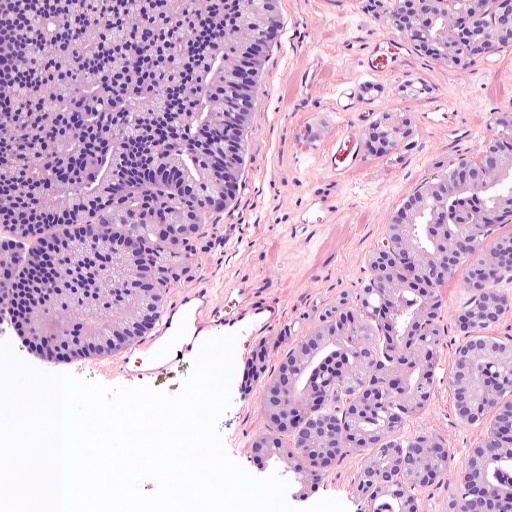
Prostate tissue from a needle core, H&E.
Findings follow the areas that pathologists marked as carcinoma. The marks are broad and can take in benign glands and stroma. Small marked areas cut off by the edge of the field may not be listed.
Adenocarcinoma of the prostate, Gleason pattern 4 in about 65% of the tissue.
There is a cribriform component.